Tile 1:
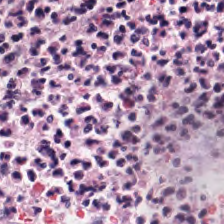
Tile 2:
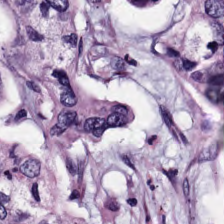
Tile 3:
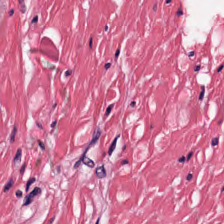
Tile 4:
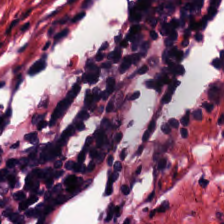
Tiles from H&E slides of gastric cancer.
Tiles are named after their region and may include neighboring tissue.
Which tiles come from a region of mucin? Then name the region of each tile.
None of them.
Tile 1: debris.
Tile 2: tumor epithelium.
Tile 3: smooth muscle.
Tile 4: lymphocyte aggregate.